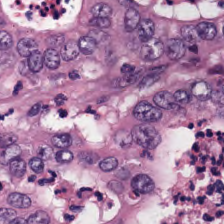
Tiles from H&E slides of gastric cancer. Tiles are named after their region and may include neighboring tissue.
Tumor epithelium.
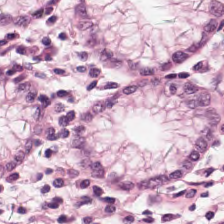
Normal gastric mucosa.
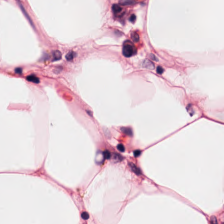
Adipose tissue.
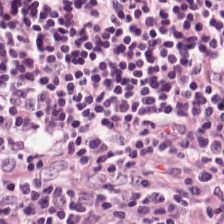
Lymphocyte aggregate.